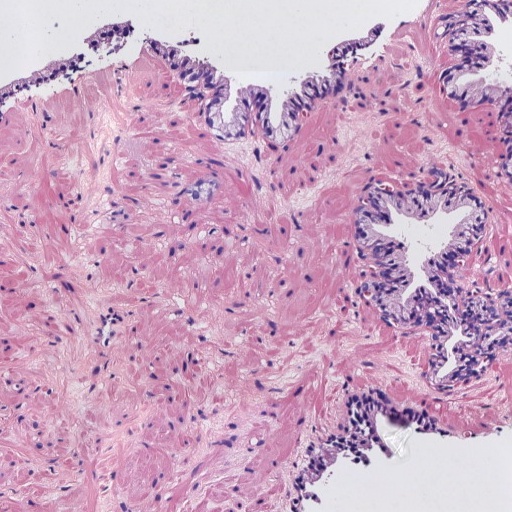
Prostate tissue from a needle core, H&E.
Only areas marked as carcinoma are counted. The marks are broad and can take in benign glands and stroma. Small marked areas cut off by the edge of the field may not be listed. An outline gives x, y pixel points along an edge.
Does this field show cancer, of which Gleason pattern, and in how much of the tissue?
No carcinoma. Benign prostate.